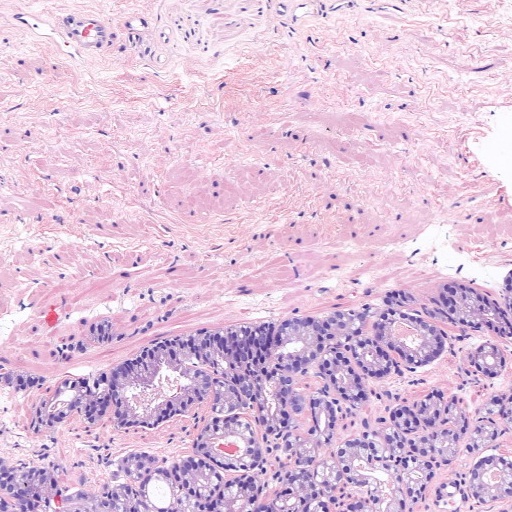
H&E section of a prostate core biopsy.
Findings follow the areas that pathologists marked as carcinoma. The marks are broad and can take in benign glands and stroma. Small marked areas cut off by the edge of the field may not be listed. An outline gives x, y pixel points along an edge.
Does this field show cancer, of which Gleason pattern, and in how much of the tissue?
Yes: adenocarcinoma, Gleason pattern 3.
Pattern 3 in about 45% of the tissue.
Pattern 3:
(511, 244) (333, 278) (94, 364) (0, 348) (0, 511) (511, 511)